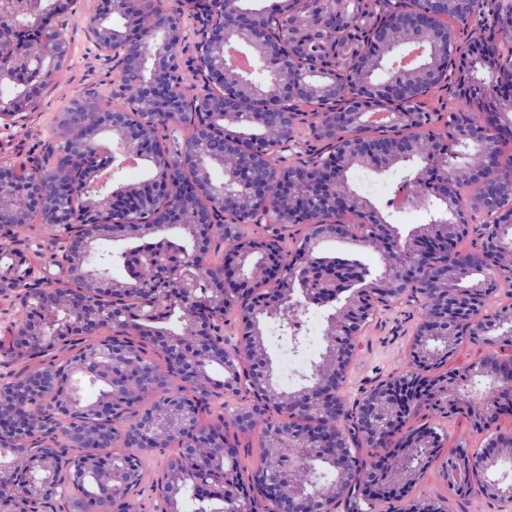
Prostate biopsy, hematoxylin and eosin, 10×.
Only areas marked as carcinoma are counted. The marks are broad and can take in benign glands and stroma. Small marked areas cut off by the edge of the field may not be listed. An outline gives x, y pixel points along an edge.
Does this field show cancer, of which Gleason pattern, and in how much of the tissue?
Yes: adenocarcinoma of the prostate, Gleason pattern 3.
Pattern 3 in nearly all of the tissue.
Pattern 3:
0,0 0,511 506,510 511,16